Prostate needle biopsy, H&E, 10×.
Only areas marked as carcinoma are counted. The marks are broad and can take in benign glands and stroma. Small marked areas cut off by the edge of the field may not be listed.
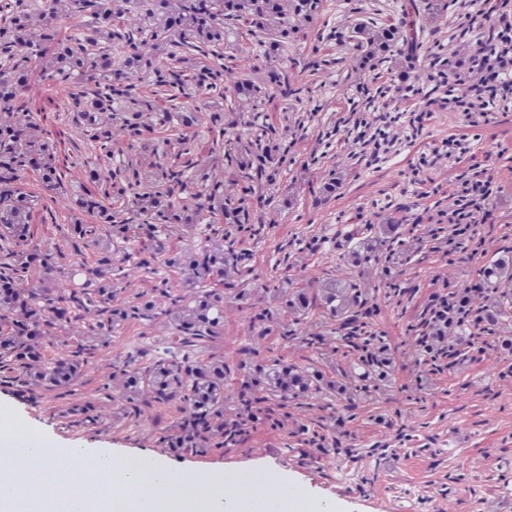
Adenocarcinoma of the prostate, Gleason pattern 5 in nearly all of the tissue.